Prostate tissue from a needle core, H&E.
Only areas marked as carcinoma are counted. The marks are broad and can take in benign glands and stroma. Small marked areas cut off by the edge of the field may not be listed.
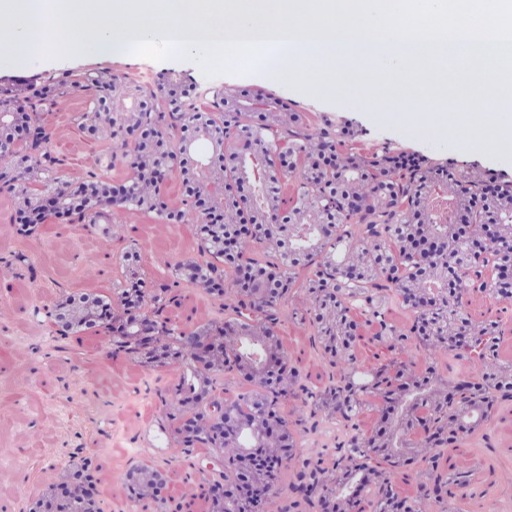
Prostatic adenocarcinoma, Gleason pattern 4 in about 80% of the tissue.
Cribriform pattern: absent.